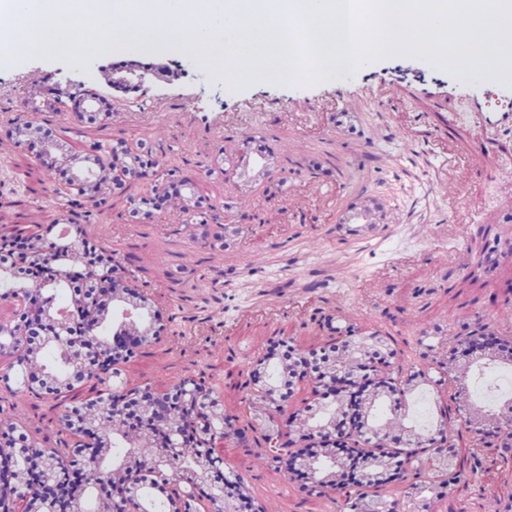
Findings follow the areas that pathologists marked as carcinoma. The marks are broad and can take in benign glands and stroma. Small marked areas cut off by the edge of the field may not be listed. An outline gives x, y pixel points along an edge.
Prostate needle biopsy, H&E, 10×.
Prostatic adenocarcinoma, Gleason pattern 4 in about 55% of the tissue.
Cribriform pattern: absent.
Pattern 4:
(0, 122) (0, 511) (268, 511) (221, 459) (231, 407) (248, 456) (306, 500) (357, 510) (410, 469) (406, 504) (463, 506) (469, 451) (511, 439) (511, 394) (494, 380) (483, 391) (496, 404) (473, 392) (488, 369) (511, 368) (511, 345) (450, 374) (461, 336) (435, 324) (403, 340) (351, 330) (311, 349) (269, 334) (237, 377) (190, 369) (163, 396) (134, 392) (129, 375) (175, 312) (131, 285) (90, 218) (111, 204) (131, 232) (179, 226) (203, 263) (234, 256) (256, 226) (286, 249) (327, 227) (341, 198) (309, 185) (281, 144) (243, 136) (230, 157) (202, 143) (187, 175) (162, 177) (150, 135) (101, 135) (110, 114) (97, 102) (39, 94)